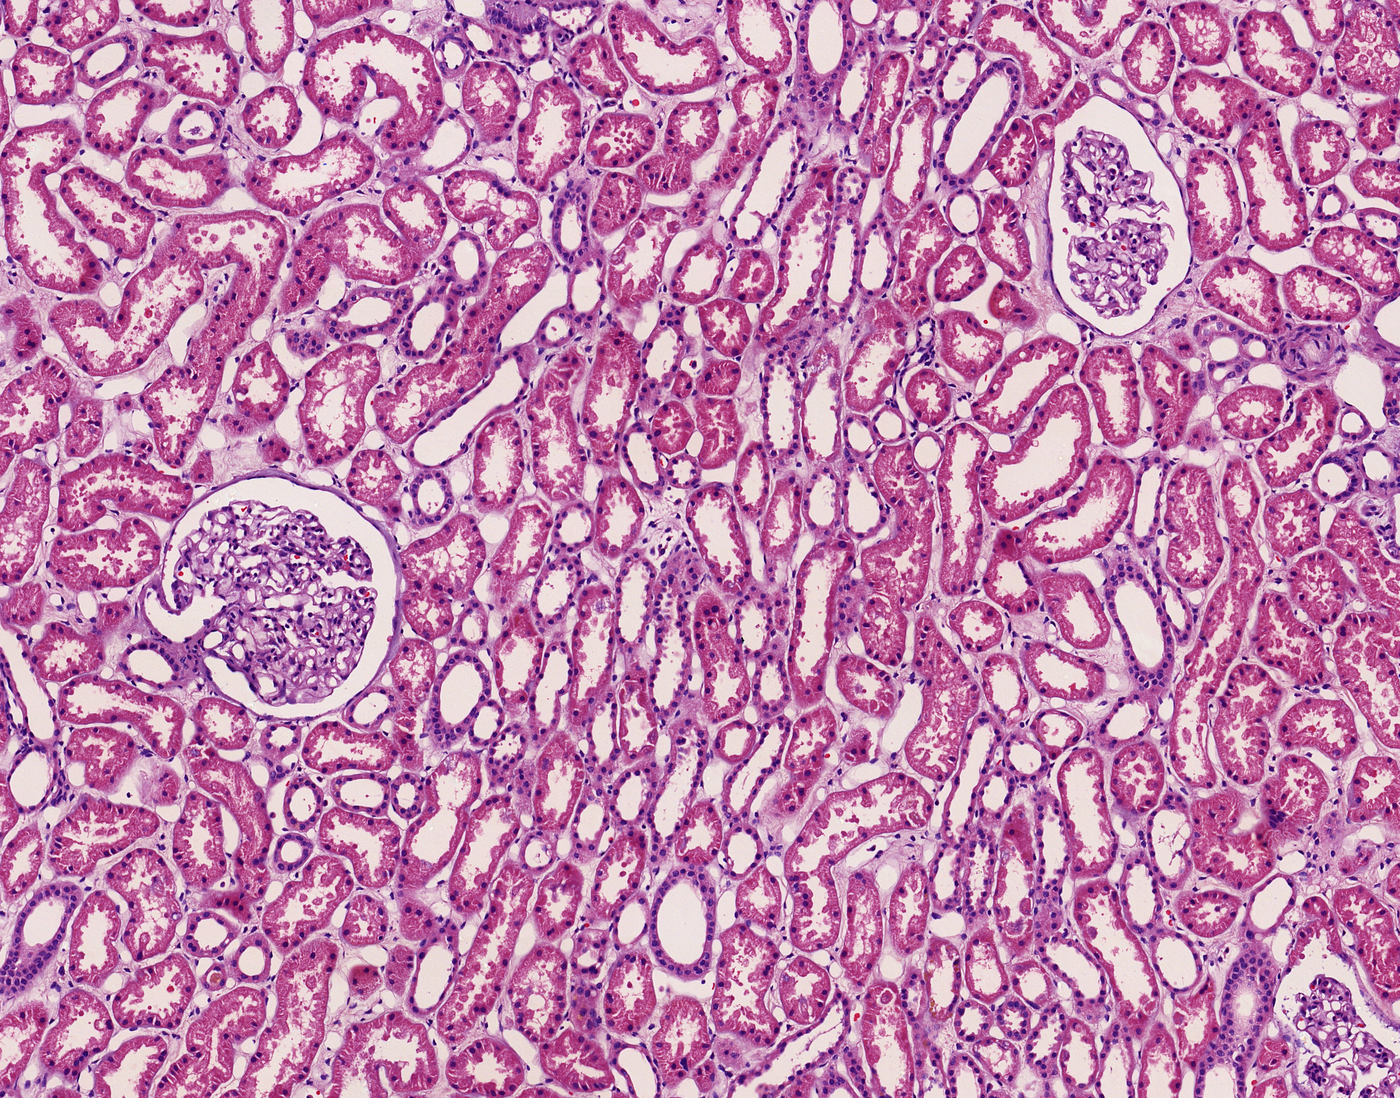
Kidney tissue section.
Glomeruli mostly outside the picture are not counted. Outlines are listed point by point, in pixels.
2 glomeruli, none sclerotic.
Non-sclerosed:
- 238,481 174,510 143,563 146,627 236,718 302,728 362,696 398,646 413,582 392,524 338,489
- 1084,93 1053,124 1039,162 1038,213 1051,295 1074,330 1115,344 1186,294 1203,255 1188,169 1137,99